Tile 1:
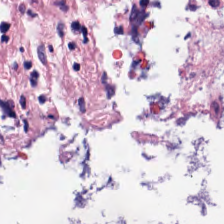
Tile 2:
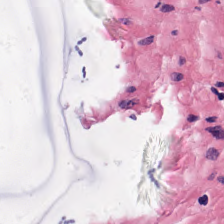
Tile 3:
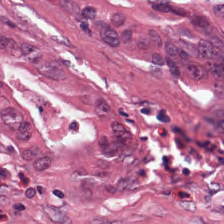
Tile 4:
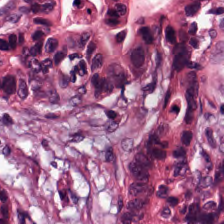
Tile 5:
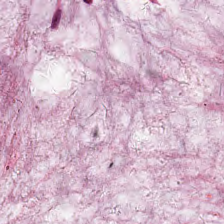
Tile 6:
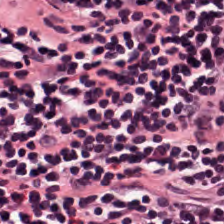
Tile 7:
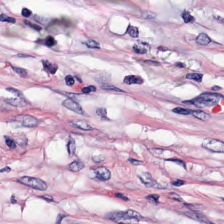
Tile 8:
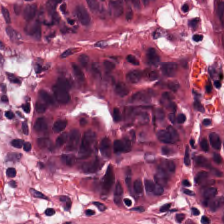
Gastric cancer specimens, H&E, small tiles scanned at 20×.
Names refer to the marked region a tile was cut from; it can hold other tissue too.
Tile 1: debris.
Tile 2: mucin.
Tile 3: tumor epithelium.
Tile 4: tumor epithelium.
Tile 5: mucin.
Tile 6: lymphocyte aggregate.
Tile 7: stroma.
Tile 8: tumor epithelium.